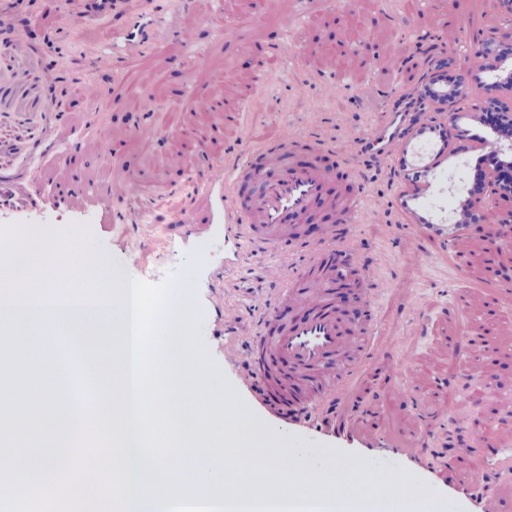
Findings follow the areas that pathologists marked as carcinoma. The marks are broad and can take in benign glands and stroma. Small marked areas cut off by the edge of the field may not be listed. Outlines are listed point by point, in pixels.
Prostate tissue from a needle core, H&E.
No carcinoma. Benign prostate.